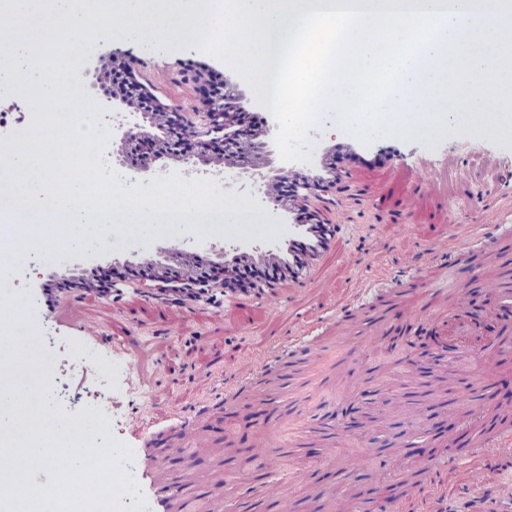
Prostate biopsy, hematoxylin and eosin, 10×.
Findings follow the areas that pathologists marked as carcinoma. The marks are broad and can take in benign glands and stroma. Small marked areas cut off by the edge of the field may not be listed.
Benign prostatic tissue; no carcinoma.